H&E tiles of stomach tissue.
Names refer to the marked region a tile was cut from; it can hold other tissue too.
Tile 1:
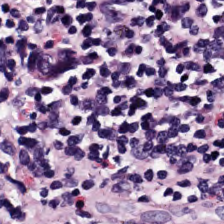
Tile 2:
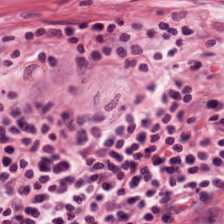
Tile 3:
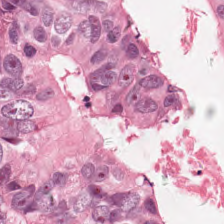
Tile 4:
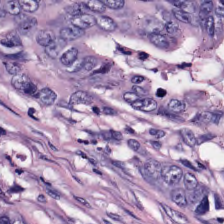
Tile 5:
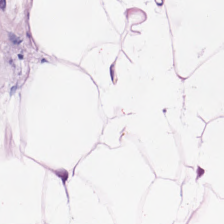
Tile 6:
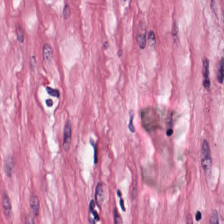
Tile 1: lymphocyte aggregate.
Tile 2: lymphocyte aggregate.
Tile 3: tumor epithelium.
Tile 4: tumor epithelium.
Tile 5: adipose tissue.
Tile 6: smooth muscle.